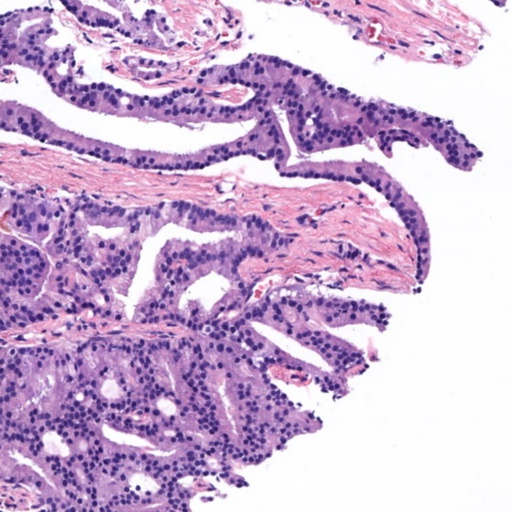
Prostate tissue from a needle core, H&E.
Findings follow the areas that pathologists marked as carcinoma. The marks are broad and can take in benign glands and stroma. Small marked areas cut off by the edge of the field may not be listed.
Prostatic adenocarcinoma, Gleason pattern 4 in about 50% of the tissue.
Cribriform glands are present.